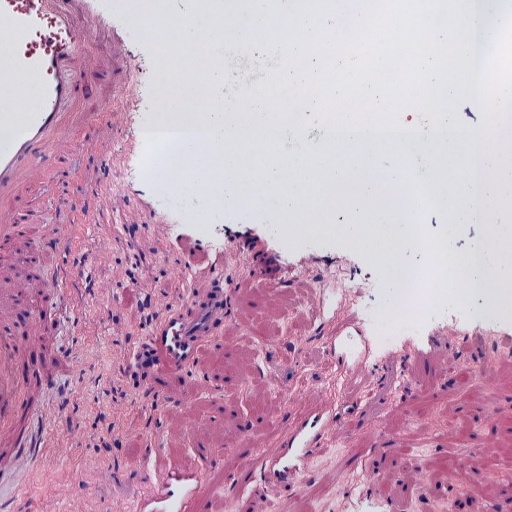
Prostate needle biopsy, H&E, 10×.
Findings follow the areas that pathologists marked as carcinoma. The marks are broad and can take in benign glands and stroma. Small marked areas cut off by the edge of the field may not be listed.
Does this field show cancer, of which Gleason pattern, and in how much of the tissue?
Benign prostatic tissue; no carcinoma.